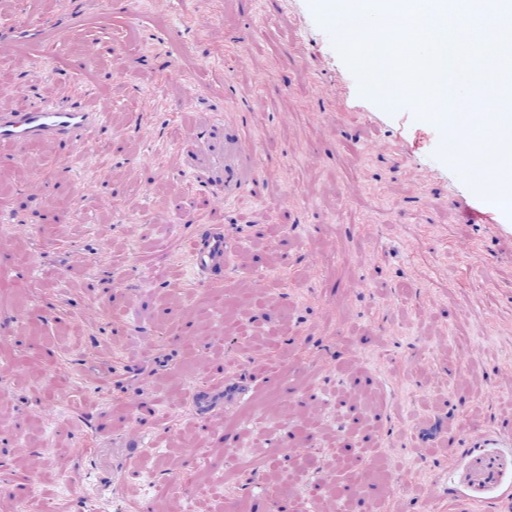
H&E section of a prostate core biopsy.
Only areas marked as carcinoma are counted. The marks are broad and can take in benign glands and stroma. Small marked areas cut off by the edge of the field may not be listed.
No carcinoma. Benign prostate.